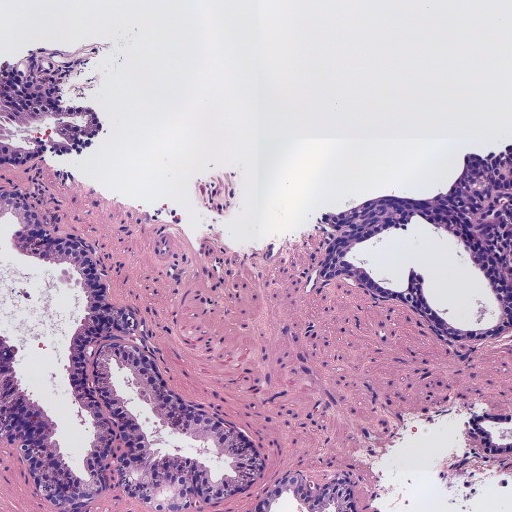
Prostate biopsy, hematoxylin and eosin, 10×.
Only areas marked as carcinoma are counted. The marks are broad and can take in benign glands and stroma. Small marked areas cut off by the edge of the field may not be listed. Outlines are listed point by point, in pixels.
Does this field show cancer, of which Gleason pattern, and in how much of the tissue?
Benign prostatic tissue; no carcinoma.